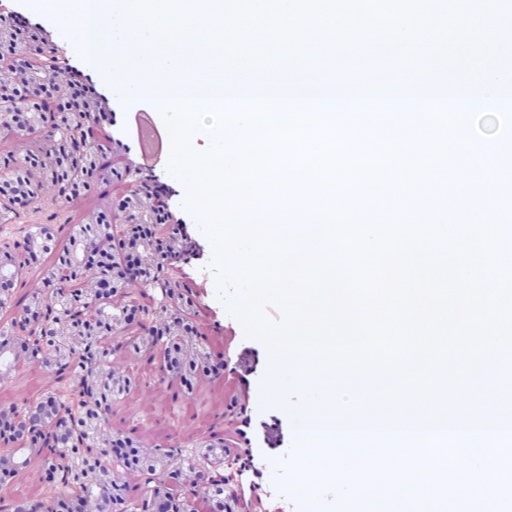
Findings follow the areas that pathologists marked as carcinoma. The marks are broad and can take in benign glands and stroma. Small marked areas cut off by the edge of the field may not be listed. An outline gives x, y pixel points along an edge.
Prostate needle biopsy, H&E, 10×.
Diagnosis: adenocarcinoma of the prostate
Gleason pattern 4: nearly all of the tissue
Cribriform pattern: absent.
Pattern 4:
(147, 204) (89, 229) (0, 322) (0, 511) (284, 511) (256, 462) (261, 420) (183, 233)
(9, 0) (0, 0) (0, 243) (47, 212) (103, 204) (151, 179) (133, 125) (132, 139) (117, 135) (119, 114) (94, 77)